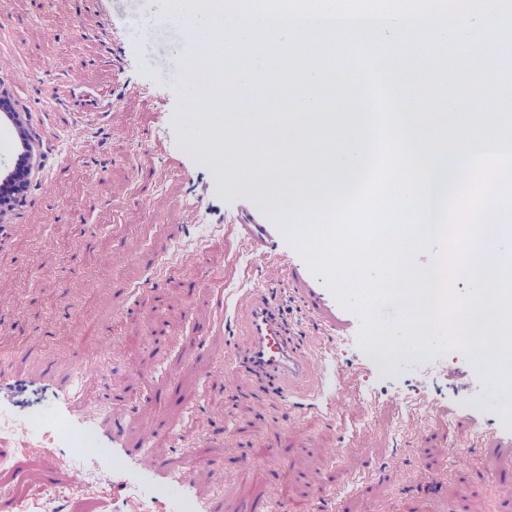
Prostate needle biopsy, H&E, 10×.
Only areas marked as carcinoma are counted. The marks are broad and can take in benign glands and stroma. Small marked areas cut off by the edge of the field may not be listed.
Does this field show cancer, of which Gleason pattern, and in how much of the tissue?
No carcinoma. Benign prostate.